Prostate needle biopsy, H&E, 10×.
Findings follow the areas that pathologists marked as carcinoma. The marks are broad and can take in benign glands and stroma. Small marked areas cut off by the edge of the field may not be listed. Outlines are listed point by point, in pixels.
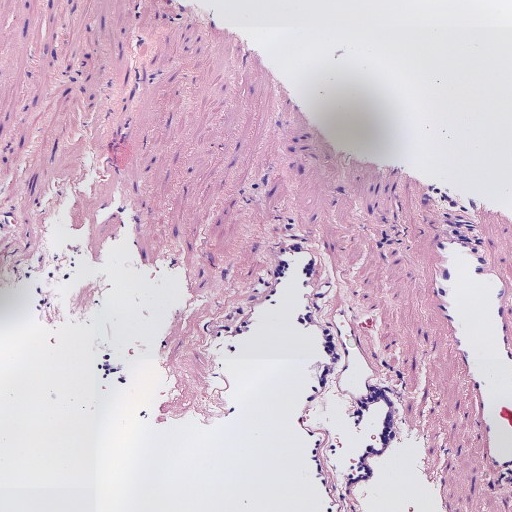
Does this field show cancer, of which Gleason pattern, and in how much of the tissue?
No carcinoma. Benign prostate.